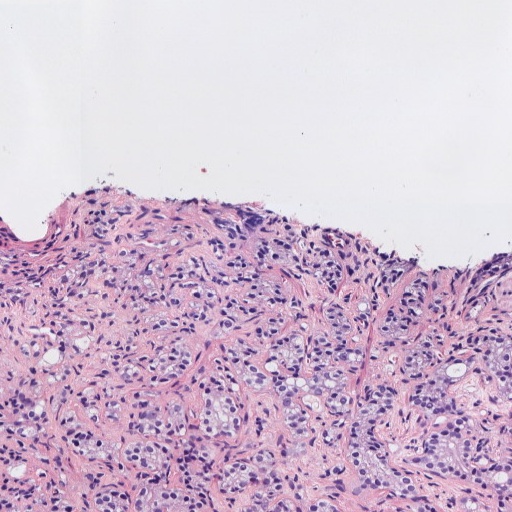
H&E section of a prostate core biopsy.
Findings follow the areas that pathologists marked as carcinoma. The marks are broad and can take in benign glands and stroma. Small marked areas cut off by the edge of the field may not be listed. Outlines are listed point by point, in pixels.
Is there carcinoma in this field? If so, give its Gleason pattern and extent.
Yes: adenocarcinoma of the prostate, Gleason pattern 4.
Pattern 4 in nearly all of the tissue.
Pattern 4:
0,248 0,511 511,511 503,283 370,283 168,213 54,209 49,239